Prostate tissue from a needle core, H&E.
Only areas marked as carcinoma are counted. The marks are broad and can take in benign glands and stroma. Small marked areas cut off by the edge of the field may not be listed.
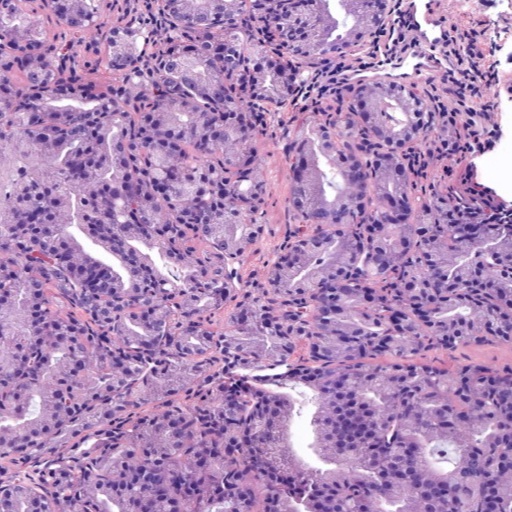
Adenocarcinoma of the prostate, Gleason pattern 4 in nearly all of the tissue.